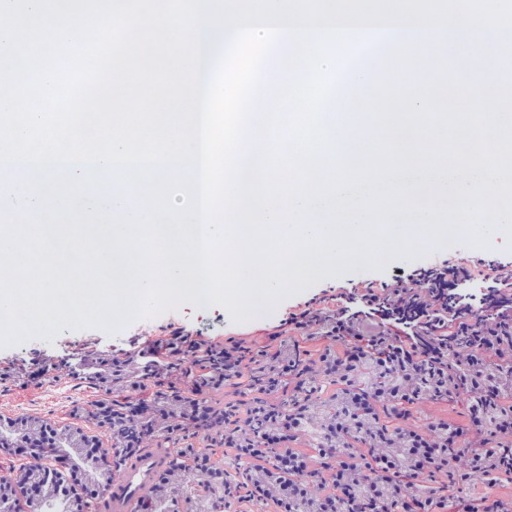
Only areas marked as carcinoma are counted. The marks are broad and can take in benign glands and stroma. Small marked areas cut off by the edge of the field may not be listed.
Prostate biopsy, hematoxylin and eosin, 10×.
Diagnosis: prostatic adenocarcinoma
Gleason pattern 4: about 85% of the tissue